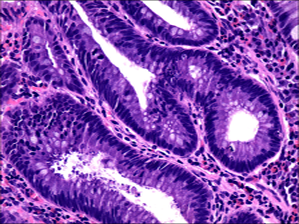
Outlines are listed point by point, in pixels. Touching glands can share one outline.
Colorectal mucosa, biopsy, H&E.
Glands:
12,62 3,62 0,65 0,103 9,98 19,83 19,67
0,122 0,156 65,210 98,223 206,223 200,180 124,143 68,94 21,103
0,213 0,223 27,223 15,212 11,214 7,211 3,211
29,17 22,41 26,65 43,82 56,87 64,85 80,92 81,84 46,21 37,16
39,0 78,55 87,82 148,141 183,157 195,149 196,133 181,102 186,98 202,111 207,152 232,170 251,171 278,150 271,96 216,55 167,48 136,35 100,0
120,0 138,25 172,44 200,45 217,35 215,20 197,0
228,223 260,223 261,220 249,212 237,212 232,215
268,0 267,4 287,45 298,53 298,0
Diagnosis: low-grade dysplasia (intraepithelial neoplasia).